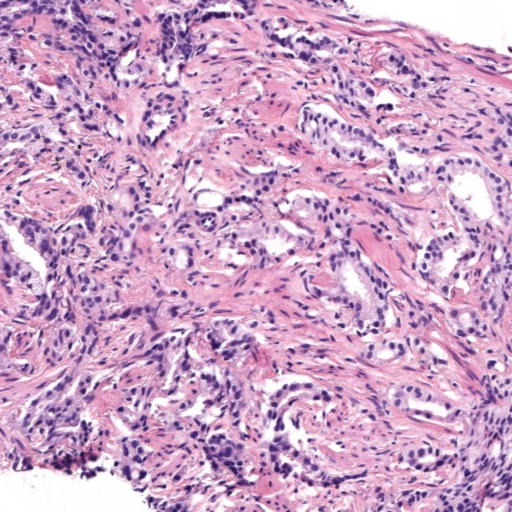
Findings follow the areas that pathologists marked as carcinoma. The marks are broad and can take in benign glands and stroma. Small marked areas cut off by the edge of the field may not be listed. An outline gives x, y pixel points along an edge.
Prostate biopsy, hematoxylin and eosin, 10×.
Diagnosis: adenocarcinoma of the prostate
Gleason pattern 4: under 5% of the tissue
Pattern 4:
(0, 0) (0, 47) (12, 40) (13, 25) (18, 19) (36, 15) (49, 18) (55, 25) (58, 40) (94, 63) (113, 63) (118, 57) (117, 50) (105, 46) (83, 26) (78, 14) (79, 8) (84, 4) (94, 4) (102, 0)
(511, 352) (486, 362) (483, 402) (460, 421) (453, 440) (453, 490) (459, 498) (483, 502) (480, 511) (511, 511)